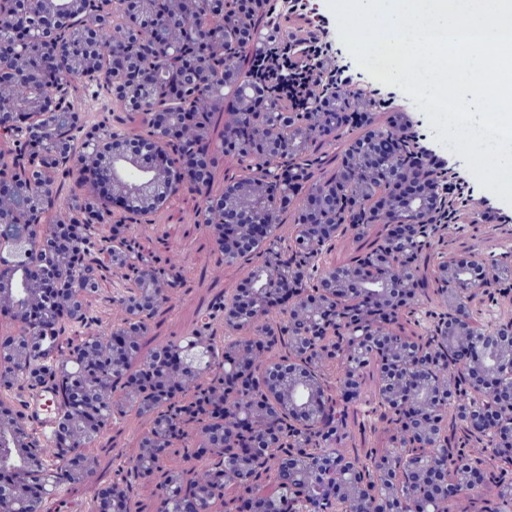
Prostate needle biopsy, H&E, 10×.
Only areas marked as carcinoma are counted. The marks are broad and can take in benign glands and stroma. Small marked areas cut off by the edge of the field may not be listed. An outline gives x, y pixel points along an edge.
Diagnosis: prostatic adenocarcinoma
Gleason pattern 4: about 85% of the tissue
Cribriform pattern: absent.
Pattern 4:
0,0 0,511 234,511 247,456 278,426 267,358 359,352 425,268 431,152 413,124 370,111 332,22 308,11 196,176 155,213 106,222 79,182 83,144 128,128 188,162 255,0
511,249 452,256 427,327 366,366 378,446 285,453 259,474 255,511 511,511